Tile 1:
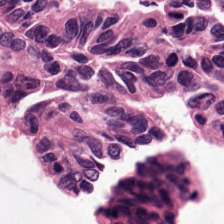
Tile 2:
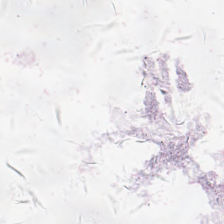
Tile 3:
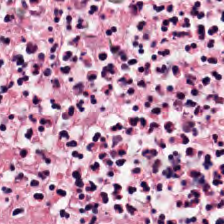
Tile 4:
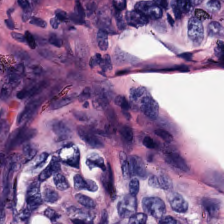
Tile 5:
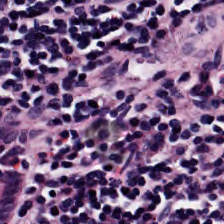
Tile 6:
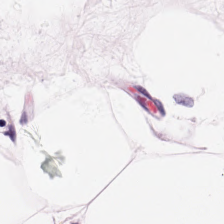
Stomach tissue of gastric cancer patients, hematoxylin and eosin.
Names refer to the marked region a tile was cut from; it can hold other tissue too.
Tile 1: tumor epithelium.
Tile 2: mucus.
Tile 3: debris.
Tile 4: tumor epithelium.
Tile 5: lymphocyte aggregate.
Tile 6: adipose tissue.